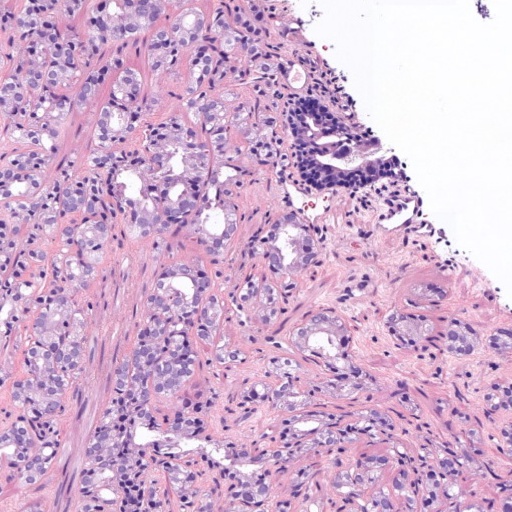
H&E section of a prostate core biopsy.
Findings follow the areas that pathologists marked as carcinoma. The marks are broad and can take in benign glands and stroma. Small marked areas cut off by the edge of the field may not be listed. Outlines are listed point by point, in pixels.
Prostatic adenocarcinoma, Gleason pattern 4 in about 85% of the tissue.
Pattern 4:
(0, 0) (0, 207) (131, 136) (0, 216) (0, 511) (511, 511) (480, 497) (511, 484) (511, 329) (458, 324) (431, 281) (360, 325) (313, 309) (282, 71) (135, 130) (233, 71) (228, 12)